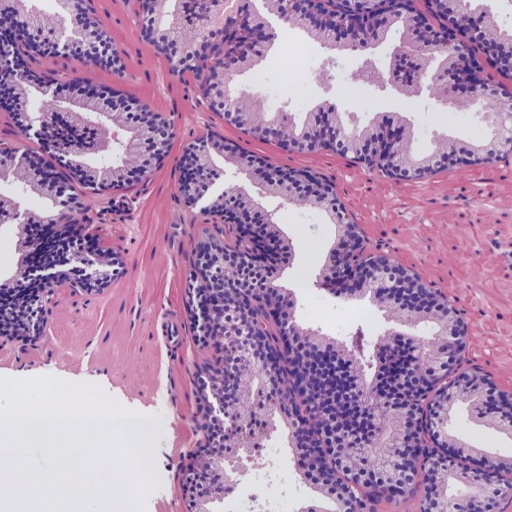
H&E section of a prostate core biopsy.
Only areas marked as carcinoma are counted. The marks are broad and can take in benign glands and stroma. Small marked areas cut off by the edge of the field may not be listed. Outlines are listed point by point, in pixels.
No carcinoma. Benign prostate.